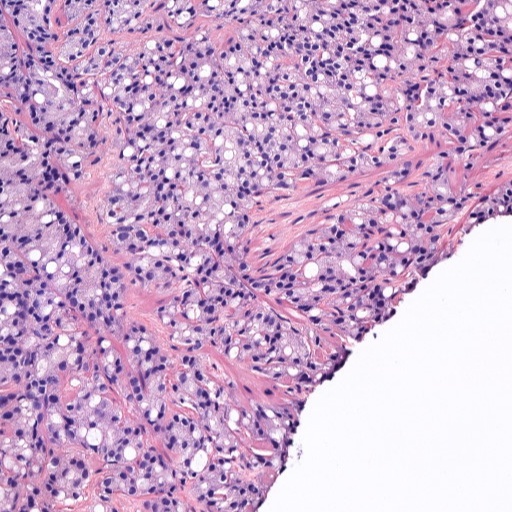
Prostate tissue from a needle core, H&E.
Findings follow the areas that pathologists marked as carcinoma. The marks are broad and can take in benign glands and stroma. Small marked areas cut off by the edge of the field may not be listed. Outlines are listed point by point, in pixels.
Diagnosis: adenocarcinoma of the prostate
Gleason pattern 4: nearly all of the tissue
Pattern 4:
(511, 0) (100, 0) (96, 167) (92, 0) (0, 0) (0, 511) (253, 511) (303, 419) (259, 380) (308, 385) (511, 196)